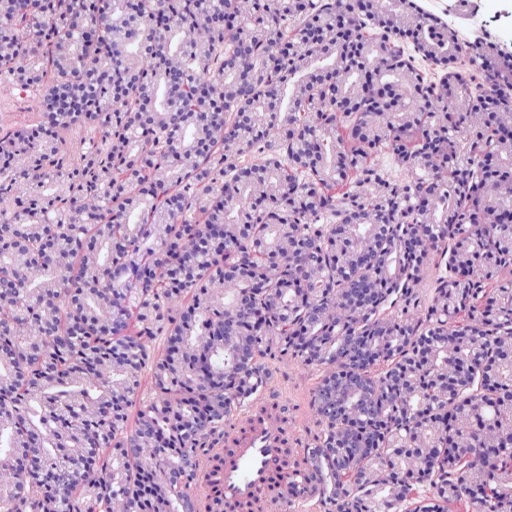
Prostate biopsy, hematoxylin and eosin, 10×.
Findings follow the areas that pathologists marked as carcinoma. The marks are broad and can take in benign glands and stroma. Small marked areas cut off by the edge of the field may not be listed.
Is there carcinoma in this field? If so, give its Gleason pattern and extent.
Yes: prostatic adenocarcinoma, Gleason pattern 4.
Pattern 4 in nearly all of the tissue.